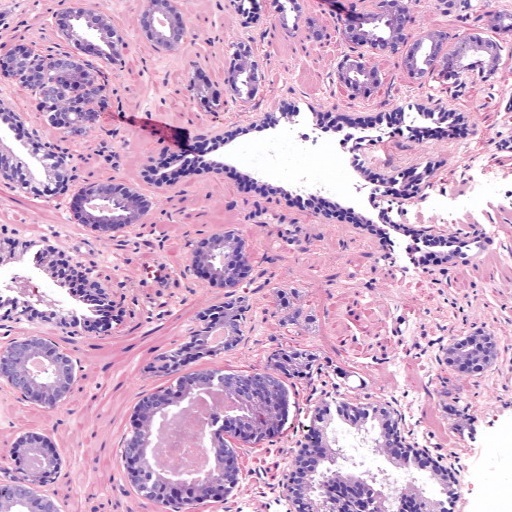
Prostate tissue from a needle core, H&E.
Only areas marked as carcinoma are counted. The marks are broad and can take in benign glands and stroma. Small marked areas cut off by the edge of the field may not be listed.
Prostatic adenocarcinoma, Gleason pattern 3 in about 25% and pattern 4 in under 5% of the tissue.